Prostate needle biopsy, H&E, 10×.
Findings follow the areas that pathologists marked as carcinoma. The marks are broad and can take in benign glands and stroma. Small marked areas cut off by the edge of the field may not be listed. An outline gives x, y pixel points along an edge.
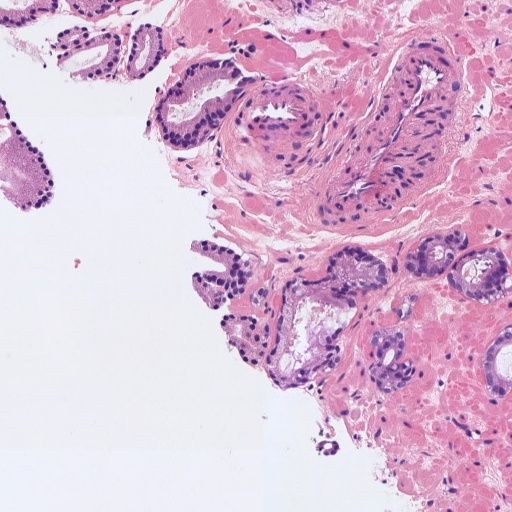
Adenocarcinoma of the prostate, Gleason pattern 3 in about 25% of the tissue.
Pattern 3:
0,0 0,31 45,66 108,85 151,82 150,131 180,155 234,122 256,87 247,66 200,41 184,0
505,258 499,248 490,243 479,242 465,247 464,232 452,224 426,230 410,239 400,256 397,272 392,276 386,275 380,259 363,246 343,243 326,256 323,274 310,279 299,279 294,274 280,282 267,322 267,341 261,352 266,375 274,382 287,384 330,363 334,355 331,336 336,329 336,314 343,313 362,293 360,289 366,282 379,285 398,272 415,272 423,276 433,275 440,284 450,286 461,295 483,297 506,285
378,324 370,330 364,340 367,359 363,370 376,386 391,389 407,380 411,375 411,367 405,360 396,359 403,343 400,329 391,325
501,324 489,331 484,350 485,381 494,392 511,389 511,372 500,369 500,355 504,350 511,350 511,328